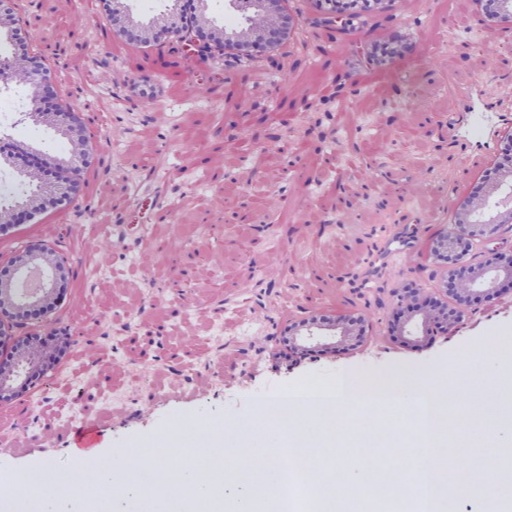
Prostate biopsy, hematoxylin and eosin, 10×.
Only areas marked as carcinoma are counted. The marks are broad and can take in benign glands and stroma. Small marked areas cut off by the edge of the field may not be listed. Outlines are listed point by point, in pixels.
Adenocarcinoma, Gleason pattern 3 in about 10% of the tissue.
Pattern 3:
(511, 138) (497, 158) (455, 192) (434, 233) (418, 250) (418, 275) (407, 287) (344, 314) (316, 313) (304, 322) (280, 322) (247, 342) (247, 353) (258, 377) (283, 377) (306, 366) (356, 359) (371, 340) (389, 356) (427, 354) (461, 334) (456, 317) (476, 317) (509, 299)